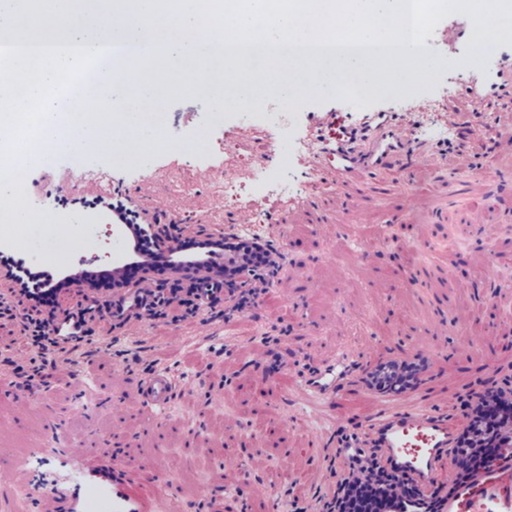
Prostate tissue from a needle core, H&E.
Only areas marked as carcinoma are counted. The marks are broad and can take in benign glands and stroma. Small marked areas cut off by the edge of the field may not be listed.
No carcinoma. Benign prostate.